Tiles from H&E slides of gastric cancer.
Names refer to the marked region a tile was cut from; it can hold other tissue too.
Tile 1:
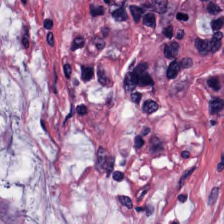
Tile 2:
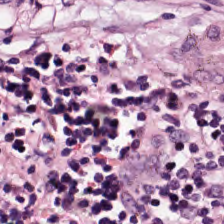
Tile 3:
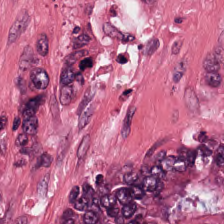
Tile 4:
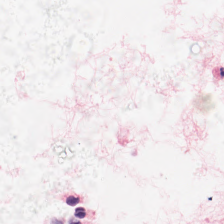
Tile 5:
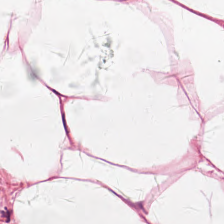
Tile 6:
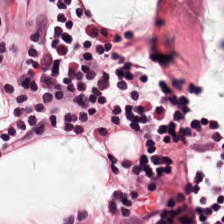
Tile 1: tumor epithelium.
Tile 2: lymphocyte aggregate.
Tile 3: tumor epithelium.
Tile 4: mucin.
Tile 5: adipose tissue.
Tile 6: lymphocyte aggregate.